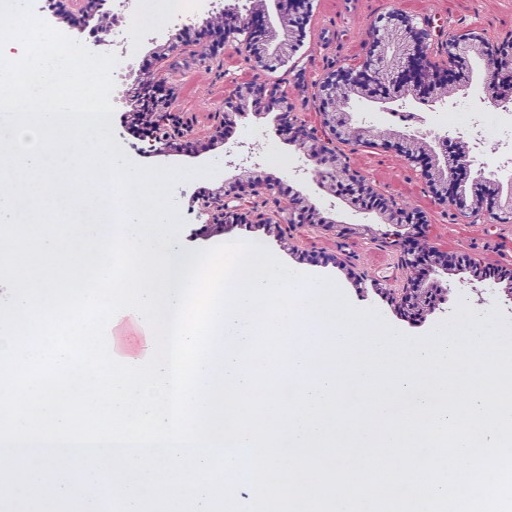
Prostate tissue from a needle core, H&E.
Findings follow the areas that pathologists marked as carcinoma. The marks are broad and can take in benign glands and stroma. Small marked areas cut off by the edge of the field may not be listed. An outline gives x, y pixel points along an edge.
Benign prostatic tissue; no carcinoma.